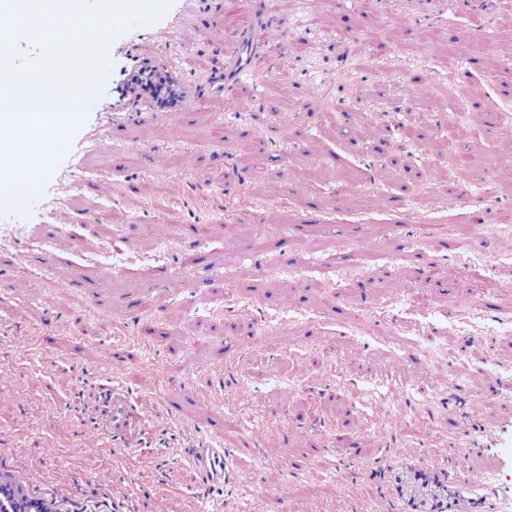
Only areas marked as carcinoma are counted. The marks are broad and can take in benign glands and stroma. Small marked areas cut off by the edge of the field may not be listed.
H&E section of a prostate core biopsy.
Benign prostatic tissue; no carcinoma.